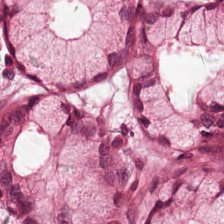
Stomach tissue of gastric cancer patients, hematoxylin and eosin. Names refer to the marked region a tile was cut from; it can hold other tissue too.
Tissue type: normal mucosa.
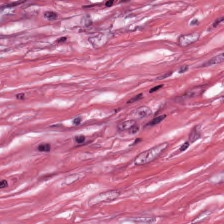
Tissue type: stroma.
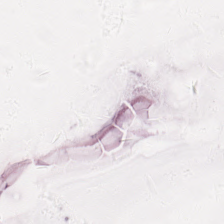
Tissue type: mucus.
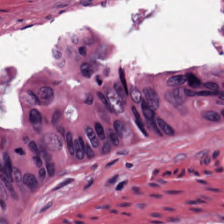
Tissue type: tumor epithelium.